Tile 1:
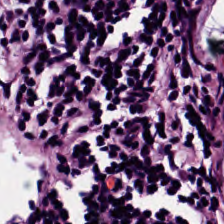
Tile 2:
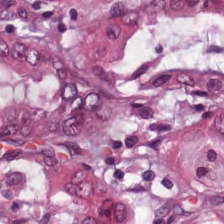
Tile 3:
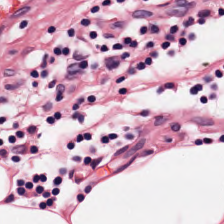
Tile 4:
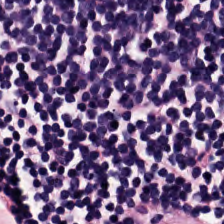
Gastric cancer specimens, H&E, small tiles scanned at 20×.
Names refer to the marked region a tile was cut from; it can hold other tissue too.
Tile 1: lymphocyte aggregate.
Tile 2: tumor epithelium.
Tile 3: lymphocyte aggregate.
Tile 4: lymphocyte aggregate.